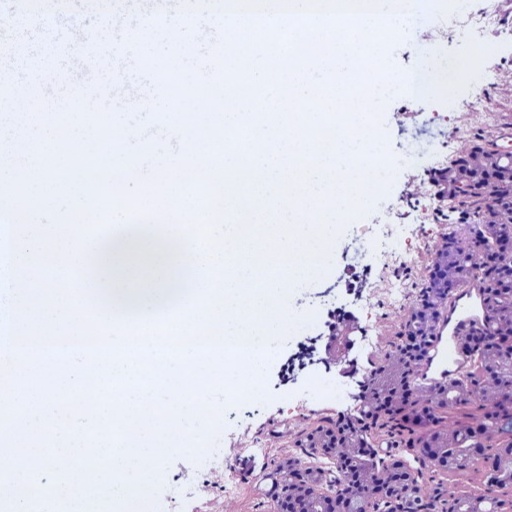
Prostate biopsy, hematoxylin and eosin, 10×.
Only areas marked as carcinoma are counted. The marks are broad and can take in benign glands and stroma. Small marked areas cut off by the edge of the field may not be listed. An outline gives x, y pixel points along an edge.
Adenocarcinoma, Gleason pattern 4 in nearly all of the tissue.
Pattern 4:
(511, 50) (458, 112) (390, 113) (398, 150) (436, 140) (442, 159) (407, 172) (340, 248) (338, 274) (309, 294) (324, 301) (321, 329) (271, 386) (321, 368) (348, 381) (345, 403) (232, 410) (240, 429) (188, 511) (511, 511)